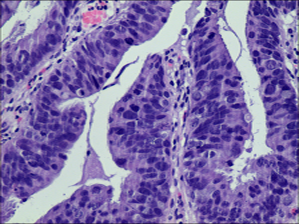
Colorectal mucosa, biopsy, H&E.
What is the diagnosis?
High-grade dysplasia (intraepithelial neoplasia).